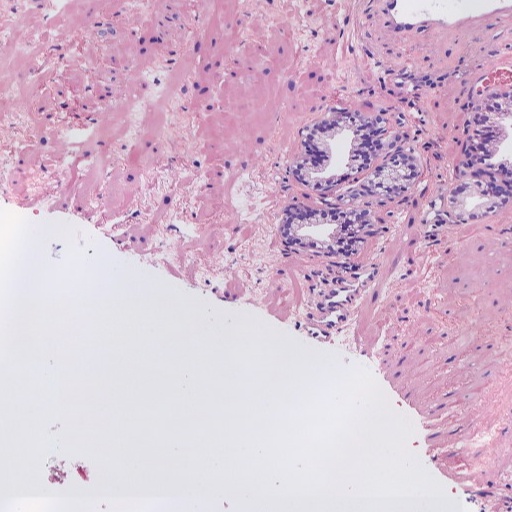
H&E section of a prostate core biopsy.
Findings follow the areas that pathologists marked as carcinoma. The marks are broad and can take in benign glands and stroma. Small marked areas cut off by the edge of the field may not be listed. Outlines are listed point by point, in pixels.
No carcinoma. Benign prostate.